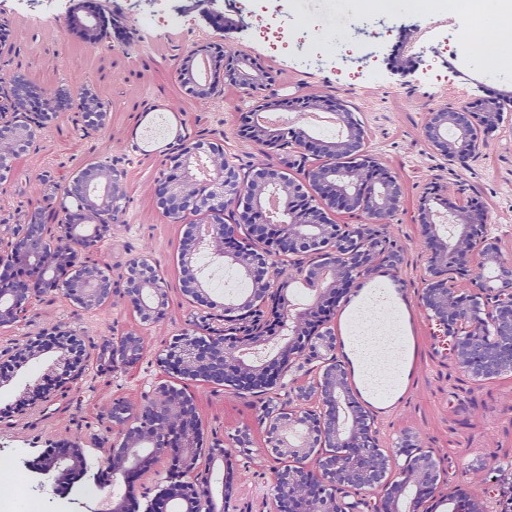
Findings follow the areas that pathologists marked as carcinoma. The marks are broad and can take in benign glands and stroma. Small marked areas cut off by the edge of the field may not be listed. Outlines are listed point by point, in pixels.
Prostate biopsy, hematoxylin and eosin, 10×.
Diagnosis: adenocarcinoma
Gleason pattern 3: about 85% of the tissue
Pattern 3:
0,9 0,454 188,511 511,511 507,130 395,76 68,76